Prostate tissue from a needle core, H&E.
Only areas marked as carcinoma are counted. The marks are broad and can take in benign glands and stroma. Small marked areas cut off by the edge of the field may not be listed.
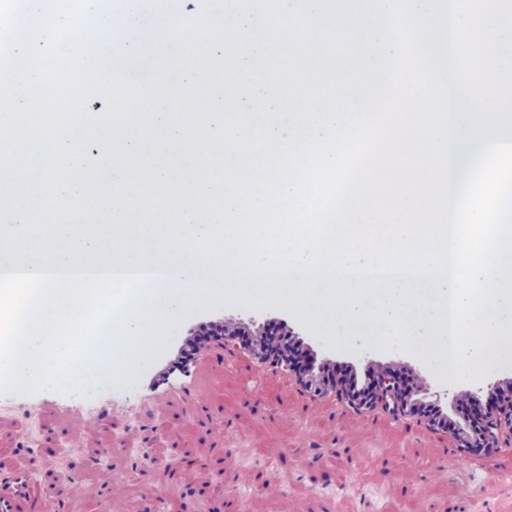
Benign prostatic tissue; no carcinoma.